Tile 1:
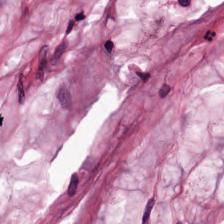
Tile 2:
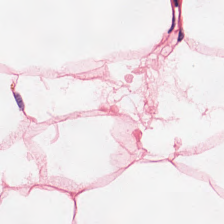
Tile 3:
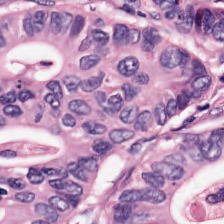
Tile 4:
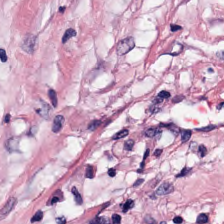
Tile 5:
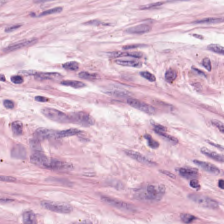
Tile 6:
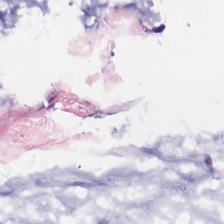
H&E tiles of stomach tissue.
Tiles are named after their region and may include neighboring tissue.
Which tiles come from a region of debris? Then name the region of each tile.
None of them.
Tile 1: mucus.
Tile 2: adipose tissue.
Tile 3: tumor epithelium.
Tile 4: stroma.
Tile 5: stroma.
Tile 6: mucus.